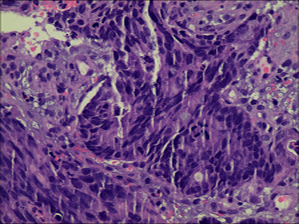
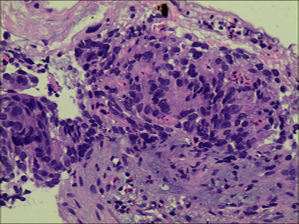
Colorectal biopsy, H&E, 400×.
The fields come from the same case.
Impression: adenocarcinoma.